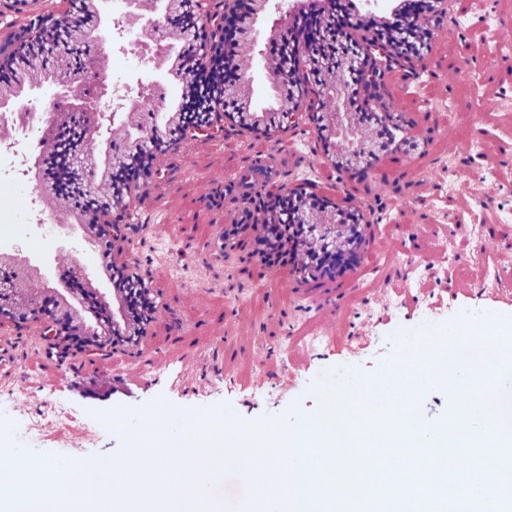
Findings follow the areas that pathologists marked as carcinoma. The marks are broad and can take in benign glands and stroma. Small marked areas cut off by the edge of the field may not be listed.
Prostate biopsy, hematoxylin and eosin, 10×.
No carcinoma. Benign prostate.